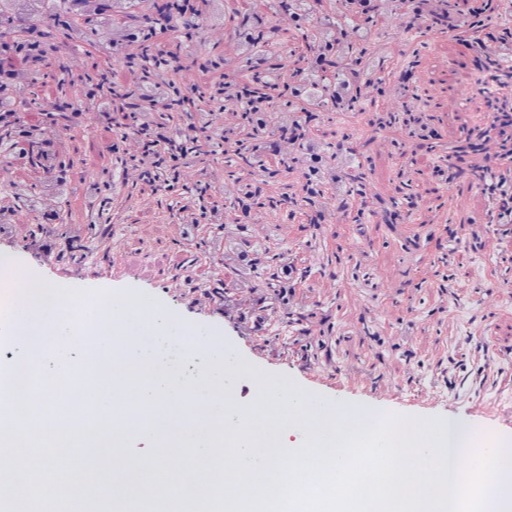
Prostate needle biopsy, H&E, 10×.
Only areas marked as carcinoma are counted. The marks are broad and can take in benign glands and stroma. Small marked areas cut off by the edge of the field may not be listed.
Prostatic adenocarcinoma, Gleason pattern 5 in nearly all of the tissue.